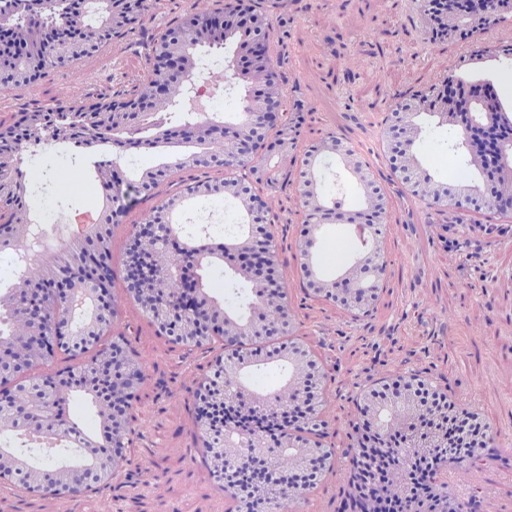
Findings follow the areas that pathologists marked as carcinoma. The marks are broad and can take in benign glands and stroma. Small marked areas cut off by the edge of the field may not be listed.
Prostate needle biopsy, H&E, 10×.
Prostatic adenocarcinoma, Gleason pattern 4 in about 85% of the tissue.
Cribriform glands are present.